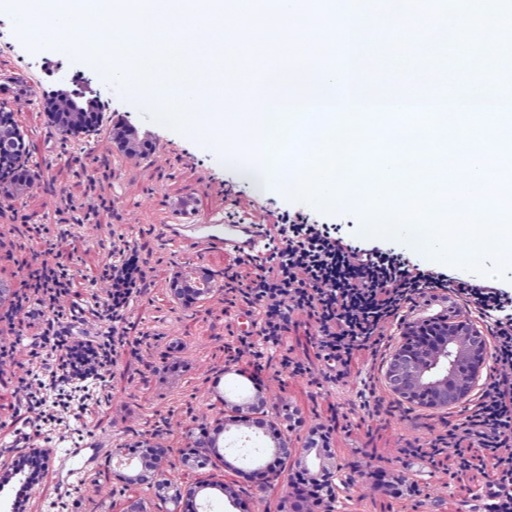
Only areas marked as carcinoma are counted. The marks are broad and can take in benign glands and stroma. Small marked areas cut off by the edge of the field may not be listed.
Prostate needle biopsy, H&E, 10×.
Adenocarcinoma, Gleason pattern 3 in about 10% of the tissue.